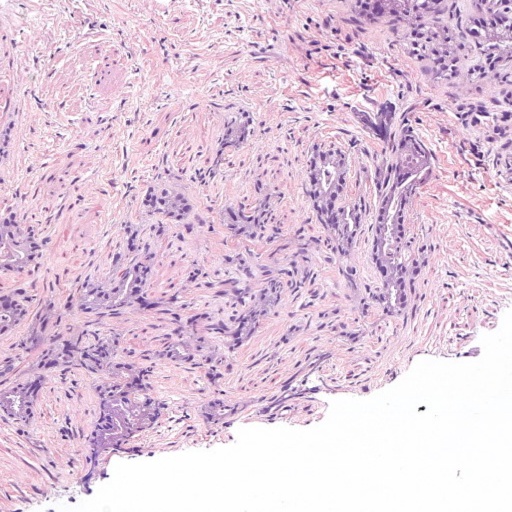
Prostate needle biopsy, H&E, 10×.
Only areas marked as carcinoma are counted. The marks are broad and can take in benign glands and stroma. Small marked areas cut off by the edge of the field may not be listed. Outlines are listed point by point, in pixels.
Prostatic adenocarcinoma, Gleason pattern 4 in about 80% of the tissue.
Pattern 4:
511,0 260,0 249,71 63,265 53,218 0,191 0,511 481,352 511,302